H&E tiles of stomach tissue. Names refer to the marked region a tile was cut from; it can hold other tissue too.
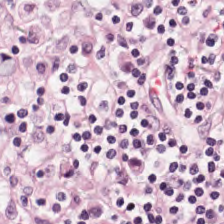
Tissue class: lymphocyte aggregate.
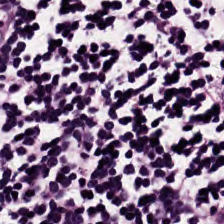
Tissue class: lymphocyte aggregate.